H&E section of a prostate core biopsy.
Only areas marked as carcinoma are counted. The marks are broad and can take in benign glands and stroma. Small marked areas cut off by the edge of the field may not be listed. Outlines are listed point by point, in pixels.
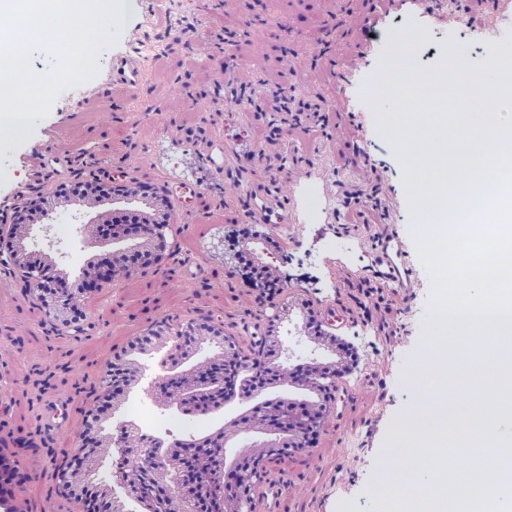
No carcinoma. Benign prostate.